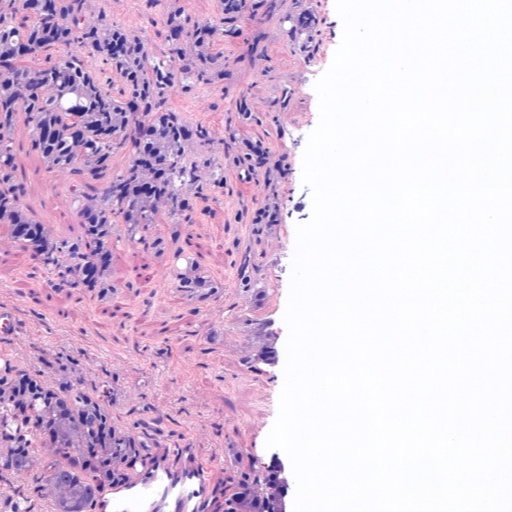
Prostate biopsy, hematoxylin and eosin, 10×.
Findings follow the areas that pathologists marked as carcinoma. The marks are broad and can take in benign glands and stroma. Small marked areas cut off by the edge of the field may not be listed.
Adenocarcinoma of the prostate, Gleason pattern 5 in about 5% of the tissue.